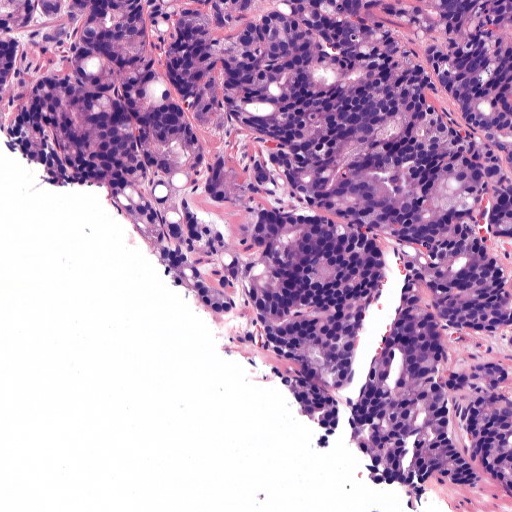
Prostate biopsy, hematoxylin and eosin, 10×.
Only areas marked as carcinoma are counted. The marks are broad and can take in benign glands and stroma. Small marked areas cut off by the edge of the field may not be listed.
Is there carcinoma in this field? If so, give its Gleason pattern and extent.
Yes: prostatic adenocarcinoma, Gleason pattern 4.
Pattern 4 in about 30% of the tissue.